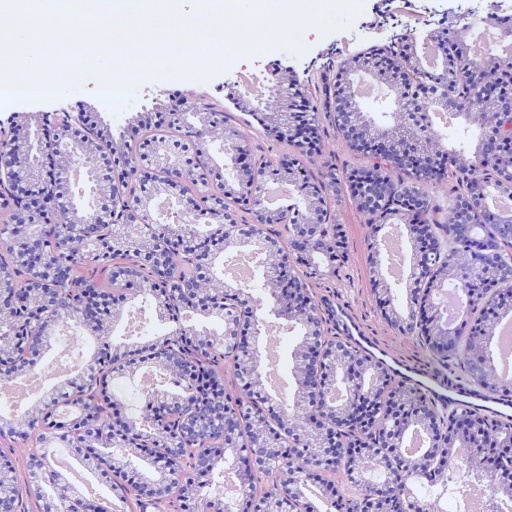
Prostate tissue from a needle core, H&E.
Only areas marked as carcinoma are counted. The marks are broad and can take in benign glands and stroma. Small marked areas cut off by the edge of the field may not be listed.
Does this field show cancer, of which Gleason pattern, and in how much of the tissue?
Yes: adenocarcinoma, Gleason pattern 3.
Pattern 3 in nearly all of the tissue.